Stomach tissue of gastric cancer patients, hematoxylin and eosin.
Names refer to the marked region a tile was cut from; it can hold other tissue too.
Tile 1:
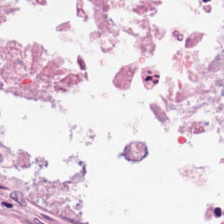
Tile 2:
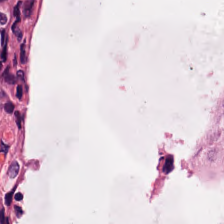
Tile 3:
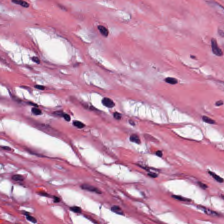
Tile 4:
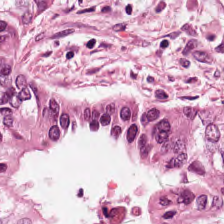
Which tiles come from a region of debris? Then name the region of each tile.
Tile 1.
Tile 1: debris.
Tile 2: mucin.
Tile 3: stroma.
Tile 4: tumor epithelium.